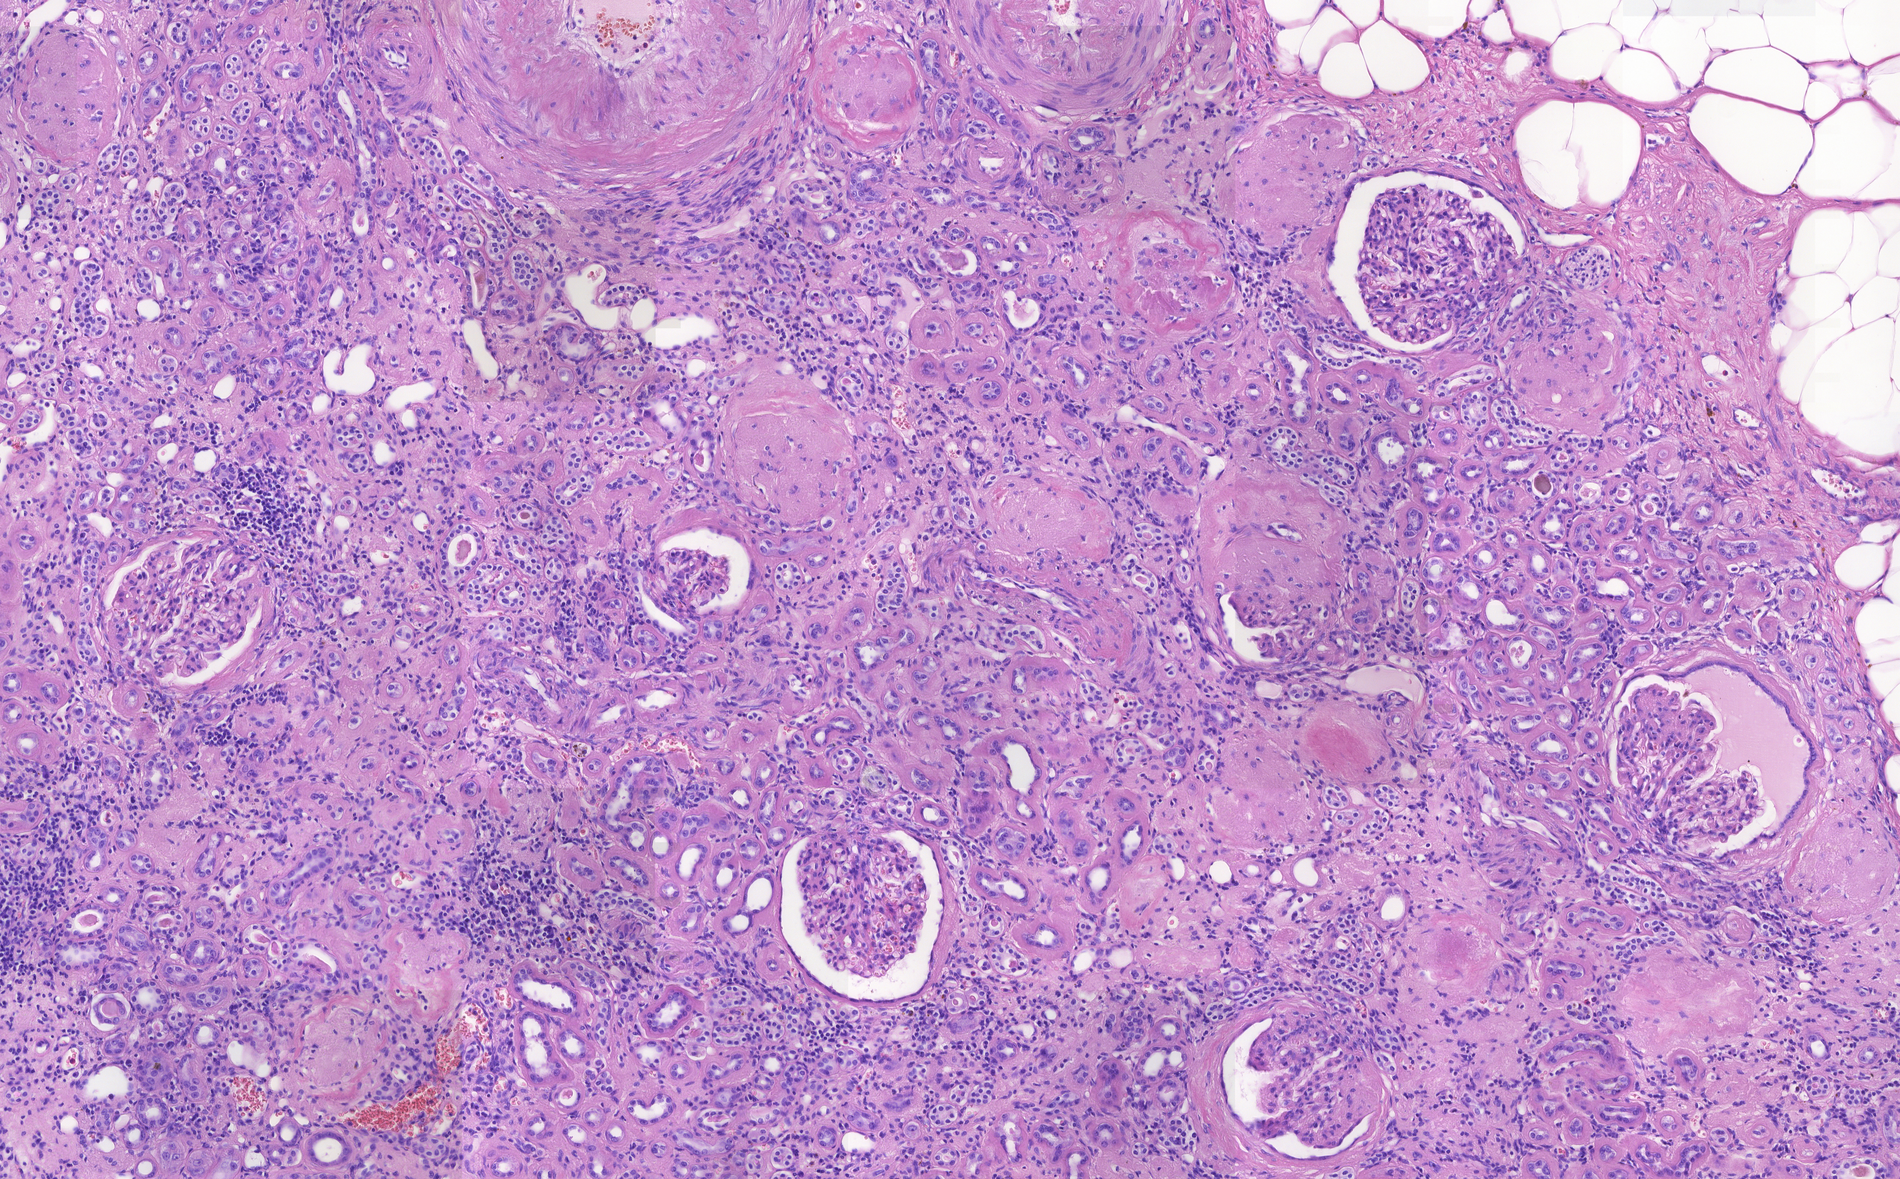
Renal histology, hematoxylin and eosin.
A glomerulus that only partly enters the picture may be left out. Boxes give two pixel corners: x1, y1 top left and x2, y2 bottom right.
Sclerotic glomerulus: x1=11 y1=22 x2=125 y2=163
Non-sclerosed glomerulus: x1=93 y1=529 x2=275 y2=691
Sclerotic glomerulus: x1=292 y1=999 x2=384 y2=1097
Non-sclerosed glomerulus: x1=635 y1=520 x2=754 y2=640
Sclerotic glomerulus: x1=711 y1=399 x2=853 y2=531
Non-sclerosed glomerulus: x1=770 y1=822 x2=961 y2=1006
Sclerotic glomerulus: x1=807 y1=20 x2=921 y2=153
Sclerotic glomerulus: x1=973 y1=474 x2=1111 y2=559
Sclerotic glomerulus: x1=1109 y1=214 x2=1234 y2=331
Non-sclerosed glomerulus: x1=1197 y1=473 x2=1345 y2=672
Non-sclerosed glomerulus: x1=1200 y1=1006 x2=1386 y2=1169
Sclerotic glomerulus: x1=1220 y1=107 x2=1363 y2=240
Sclerotic glomerulus: x1=1304 y1=702 x2=1393 y2=781
Non-sclerosed glomerulus: x1=1326 y1=167 x2=1532 y2=354
Sclerotic glomerulus: x1=1408 y1=917 x2=1492 y2=993
Sclerotic glomerulus: x1=1499 y1=313 x2=1624 y2=426
Non-sclerosed glomerulus: x1=1602 y1=656 x2=1821 y2=868
Sclerotic glomerulus: x1=1783 y1=809 x2=1894 y2=925
18 glomeruli: 7 non-sclerosed and 11 sclerotic, so 61% are sclerotic.